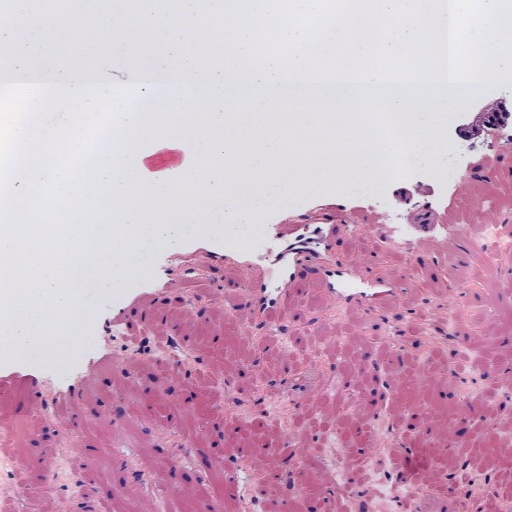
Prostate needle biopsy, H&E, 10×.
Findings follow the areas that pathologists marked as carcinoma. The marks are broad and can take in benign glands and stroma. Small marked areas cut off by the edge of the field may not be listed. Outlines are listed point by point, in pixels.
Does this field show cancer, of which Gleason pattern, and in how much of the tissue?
Benign prostatic tissue; no carcinoma.